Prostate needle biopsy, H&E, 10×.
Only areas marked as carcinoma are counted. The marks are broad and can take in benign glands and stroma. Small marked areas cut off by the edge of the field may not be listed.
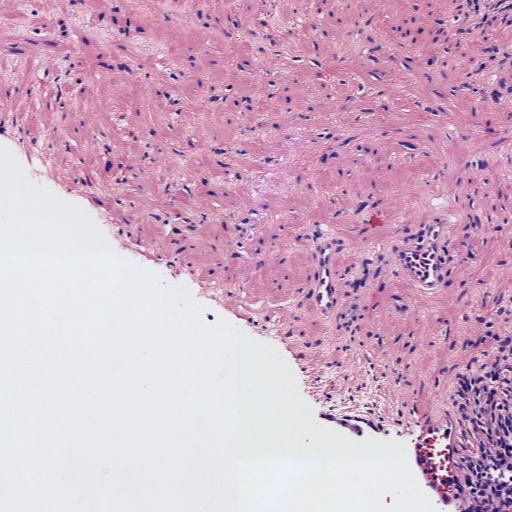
Benign prostatic tissue; no carcinoma.